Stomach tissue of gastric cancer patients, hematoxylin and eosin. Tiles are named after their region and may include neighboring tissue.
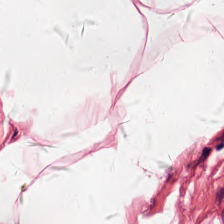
Tissue class: adipose tissue.
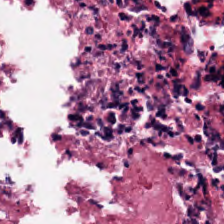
Tissue class: debris.
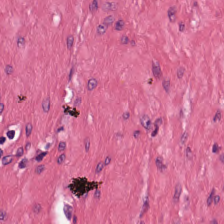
Tissue class: muscle.
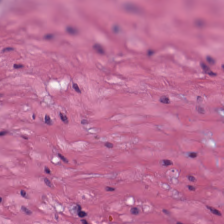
Tissue class: muscle.
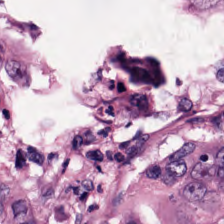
Tissue class: tumor epithelium.
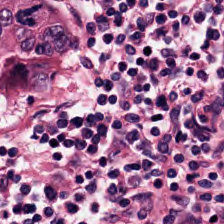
Tissue class: lymphocyte aggregate.